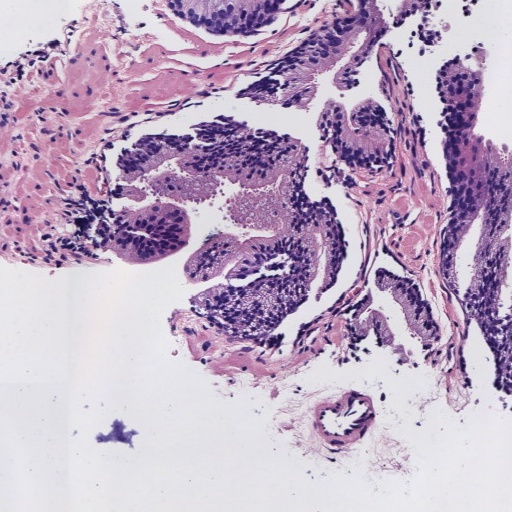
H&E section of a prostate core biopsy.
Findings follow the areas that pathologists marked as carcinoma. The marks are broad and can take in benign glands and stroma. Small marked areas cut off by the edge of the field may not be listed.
No carcinoma. Benign prostate.